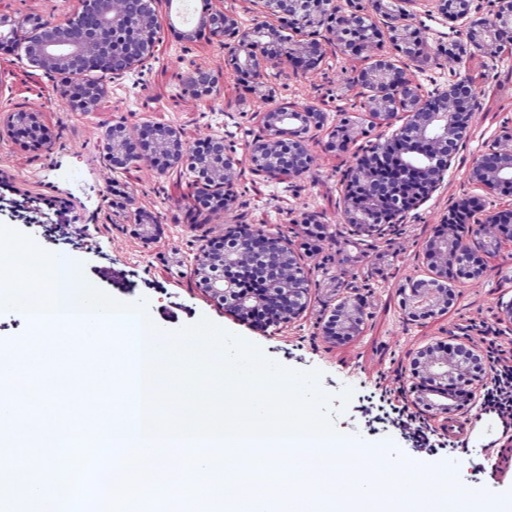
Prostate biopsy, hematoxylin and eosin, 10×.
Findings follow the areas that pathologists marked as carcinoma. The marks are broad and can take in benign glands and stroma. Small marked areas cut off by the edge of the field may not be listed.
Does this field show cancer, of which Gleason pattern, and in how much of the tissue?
Yes: prostatic adenocarcinoma, Gleason patterns 4 and 3.
Pattern 4 in about 15% and pattern 3 in about 15% of the tissue.
Cribriform glands are present.